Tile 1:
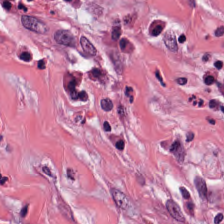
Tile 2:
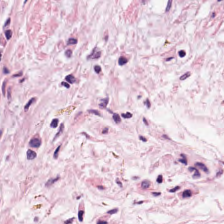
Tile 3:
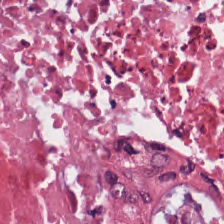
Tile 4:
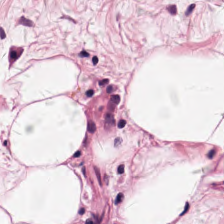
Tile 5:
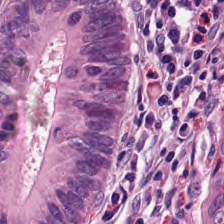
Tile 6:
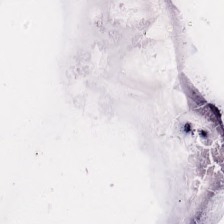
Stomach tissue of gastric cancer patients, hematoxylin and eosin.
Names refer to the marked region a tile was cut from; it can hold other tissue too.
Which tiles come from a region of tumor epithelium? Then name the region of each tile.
Tile 5.
Tile 1: stroma.
Tile 2: stroma.
Tile 3: debris.
Tile 4: adipose tissue.
Tile 5: tumor epithelium.
Tile 6: mucin.